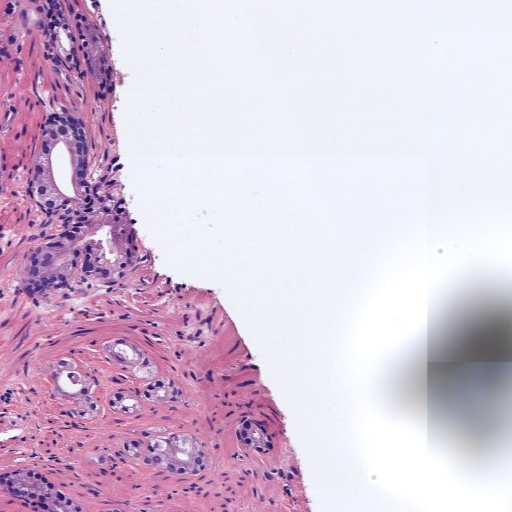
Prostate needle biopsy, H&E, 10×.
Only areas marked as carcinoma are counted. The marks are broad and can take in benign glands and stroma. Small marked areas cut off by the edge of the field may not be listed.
Diagnosis: adenocarcinoma
Gleason pattern 3: under 5% of the tissue